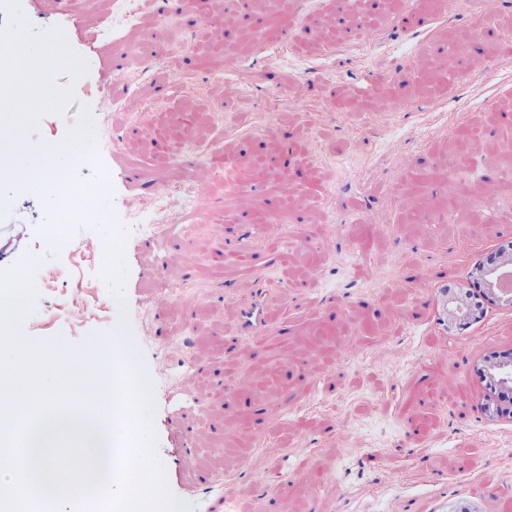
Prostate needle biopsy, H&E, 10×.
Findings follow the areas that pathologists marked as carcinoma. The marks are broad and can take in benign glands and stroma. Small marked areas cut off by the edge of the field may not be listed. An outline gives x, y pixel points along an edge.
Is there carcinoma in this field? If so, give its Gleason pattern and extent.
Yes: adenocarcinoma, Gleason pattern 3.
Pattern 3 in under 5% of the tissue.
Pattern 3:
(511, 242) (482, 252) (464, 275) (446, 277) (430, 291) (430, 323) (440, 339) (459, 344) (511, 315)
(511, 336) (490, 344) (480, 352) (472, 367) (479, 378) (475, 403) (480, 414) (490, 419) (511, 421)